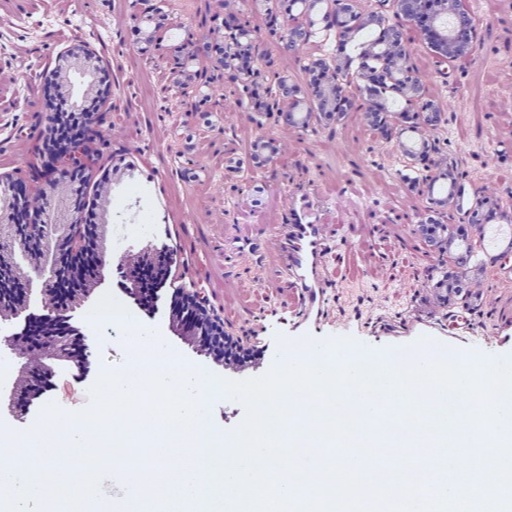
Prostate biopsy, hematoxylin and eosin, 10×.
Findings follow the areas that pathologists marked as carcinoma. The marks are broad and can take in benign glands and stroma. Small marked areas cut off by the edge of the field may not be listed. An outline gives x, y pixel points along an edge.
Adenocarcinoma of the prostate, Gleason pattern 4 in about 25% of the tissue.
Pattern 4:
(157, 135) (186, 187) (263, 215) (281, 203) (272, 168) (291, 150) (273, 126) (327, 126) (381, 154) (398, 129) (442, 130) (448, 119) (419, 48) (379, 10) (353, 0) (220, 0) (170, 69)